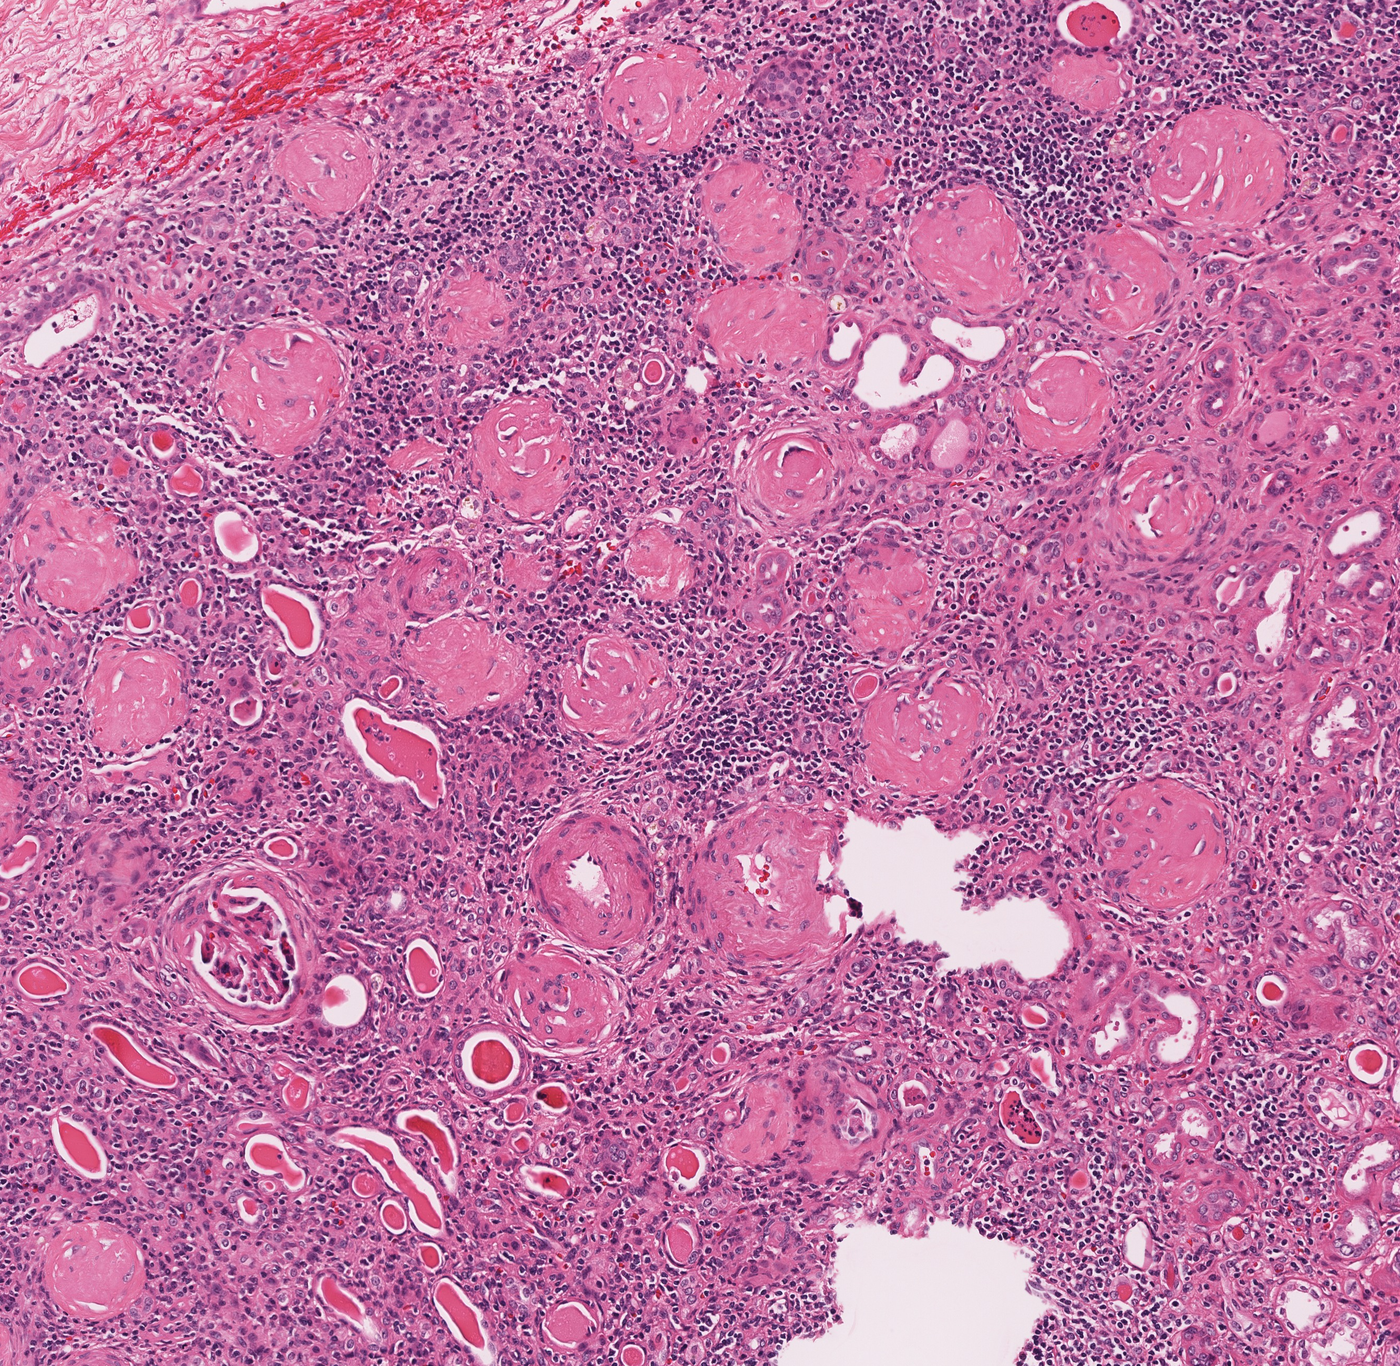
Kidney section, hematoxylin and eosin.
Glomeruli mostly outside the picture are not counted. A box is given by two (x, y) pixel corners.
27 glomeruli: 1 normal and 26 sclerosed, so 96% are sclerosed.
Sclerosed:
- (0, 765)-(33, 850) (cut by the edge)
- (12, 494)-(130, 614)
- (43, 1226)-(151, 1322)
- (78, 644)-(196, 758)
- (212, 320)-(353, 465)
- (273, 124)-(379, 226)
- (409, 622)-(524, 717)
- (429, 276)-(516, 361)
- (467, 390)-(584, 520)
- (506, 946)-(619, 1054)
- (563, 617)-(683, 747)
- (603, 44)-(743, 162)
- (622, 529)-(698, 606)
- (694, 804)-(845, 960)
- (702, 279)-(835, 378)
- (703, 157)-(805, 272)
- (732, 429)-(845, 533)
- (839, 544)-(938, 653)
- (860, 674)-(993, 796)
- (903, 190)-(1029, 313)
- (1005, 340)-(1120, 458)
- (1047, 49)-(1136, 112)
- (1080, 215)-(1176, 334)
- (1099, 778)-(1244, 917)
- (1103, 453)-(1215, 553)
- (1137, 111)-(1298, 229)
Normal:
- (168, 866)-(320, 1025)